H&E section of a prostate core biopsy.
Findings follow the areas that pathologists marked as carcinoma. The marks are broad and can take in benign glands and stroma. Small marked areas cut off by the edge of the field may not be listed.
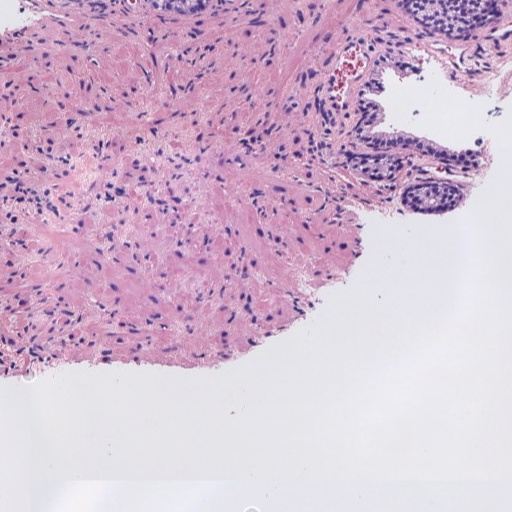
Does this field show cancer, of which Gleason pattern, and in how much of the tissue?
No carcinoma. Benign prostate.